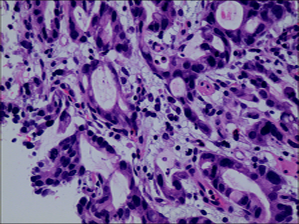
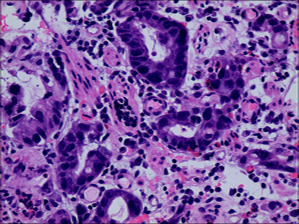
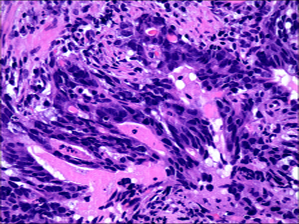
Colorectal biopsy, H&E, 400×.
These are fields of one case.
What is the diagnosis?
Adenocarcinoma.